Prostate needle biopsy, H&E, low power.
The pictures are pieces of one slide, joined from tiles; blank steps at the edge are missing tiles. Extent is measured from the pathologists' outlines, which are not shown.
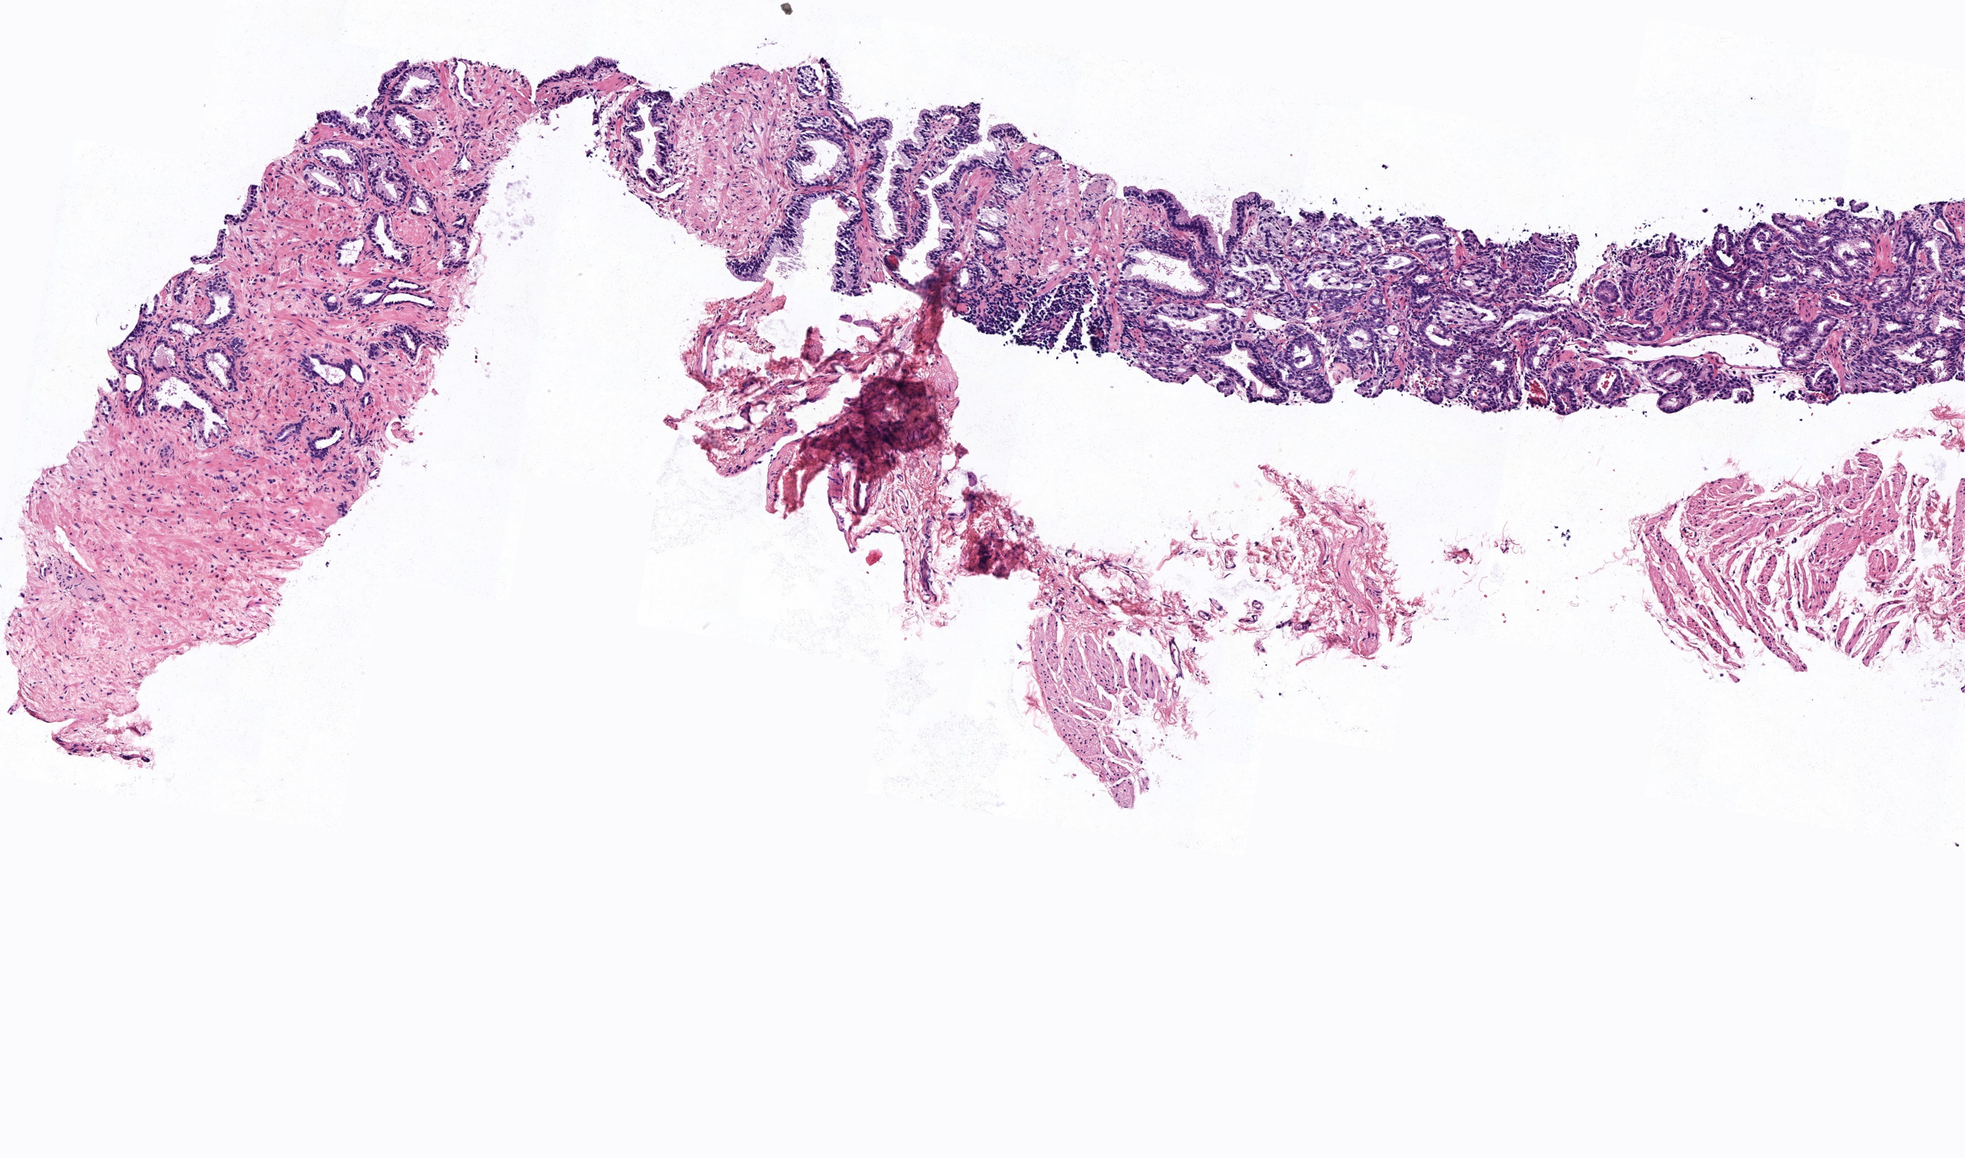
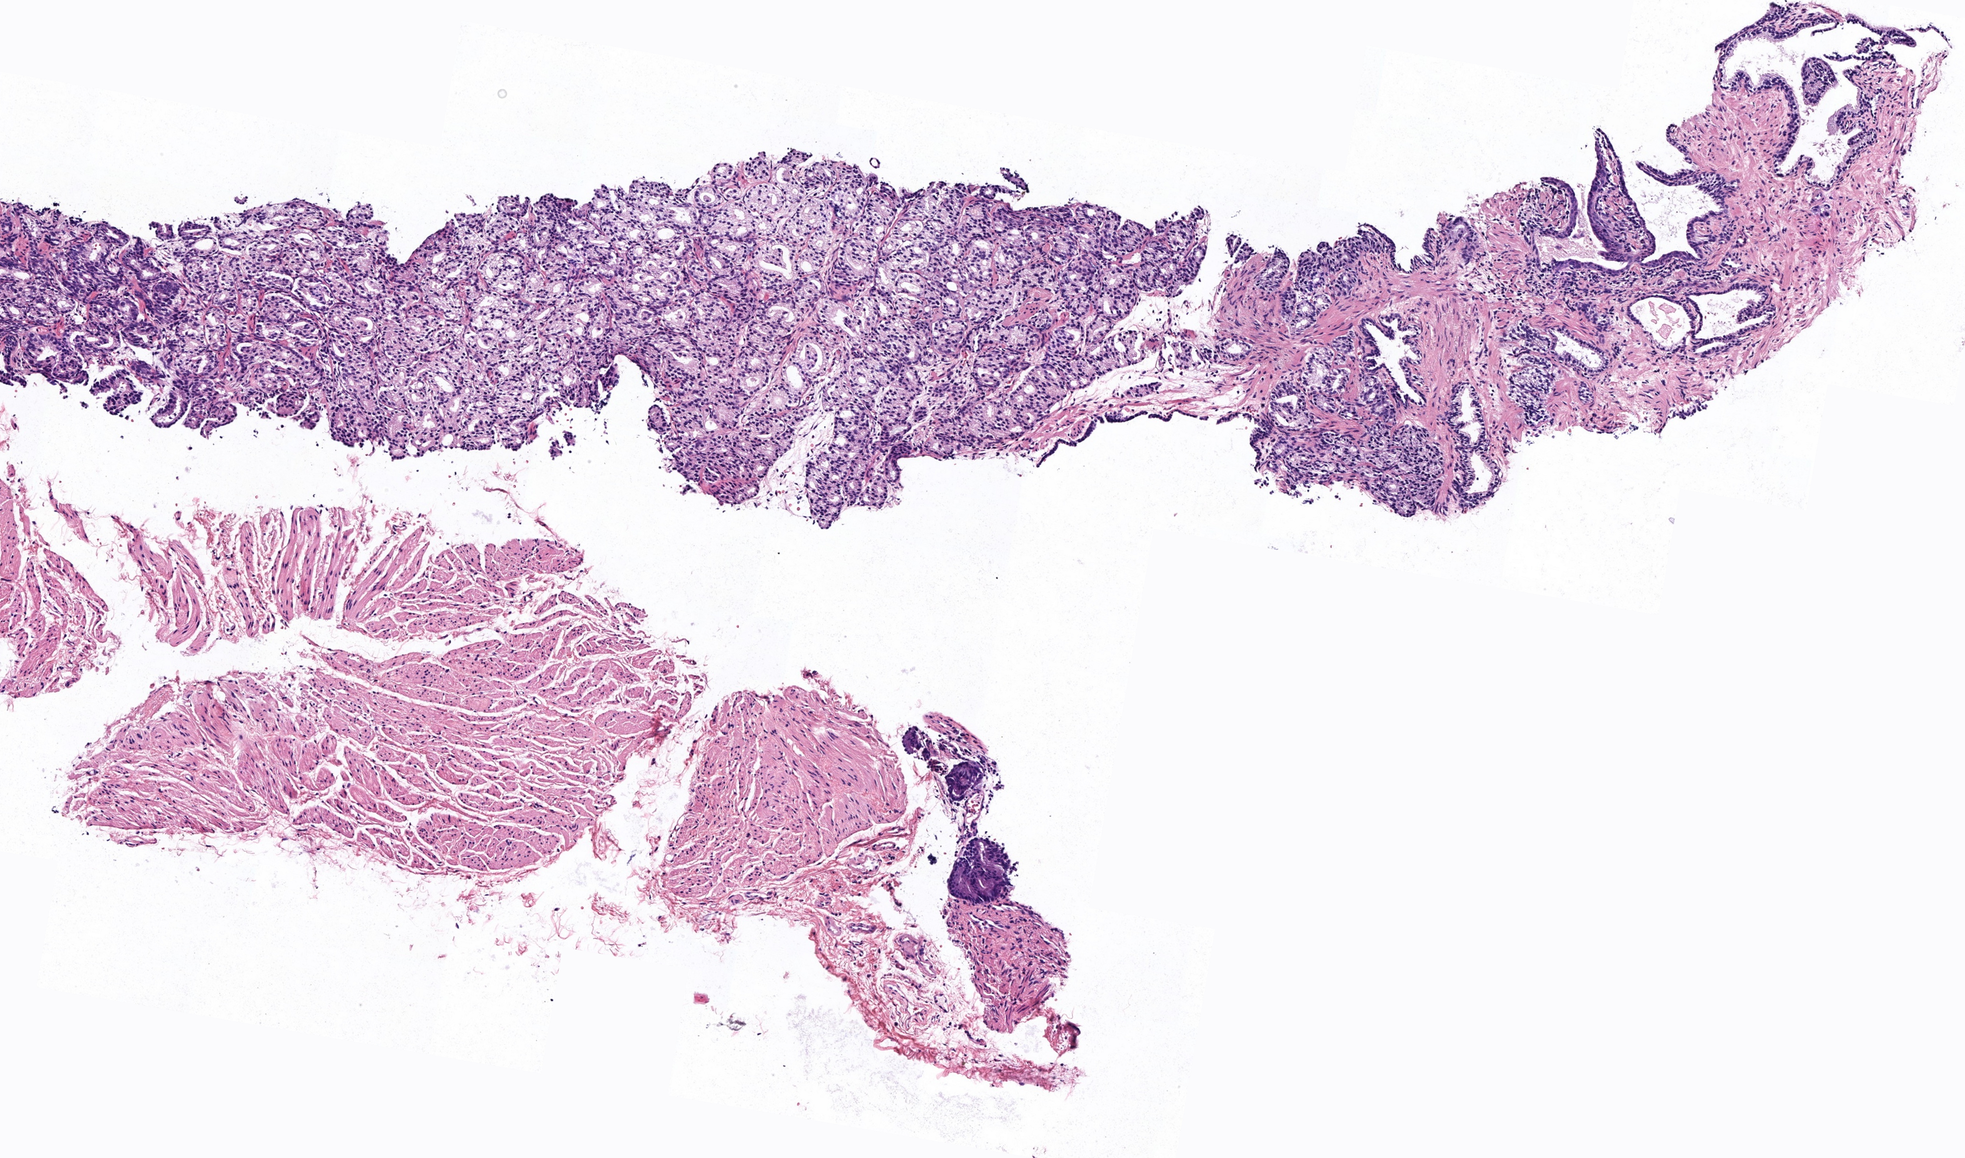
Adenocarcinoma. The tumor in these pieces is Gleason pattern 4 and involves about 25% of the tissue.
The biopsy was reported as Gleason score 4+3=7, grade group 3.